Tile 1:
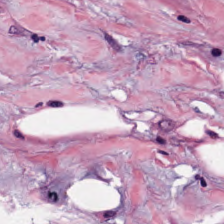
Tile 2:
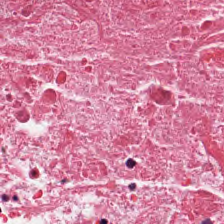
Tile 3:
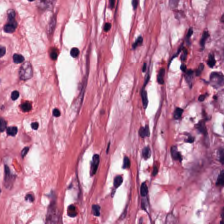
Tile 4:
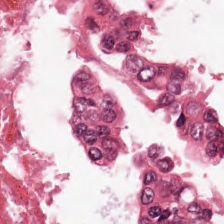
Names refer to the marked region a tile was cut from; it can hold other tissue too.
Stomach tissue of gastric cancer patients, hematoxylin and eosin.
Tile 1: stroma.
Tile 2: debris.
Tile 3: stroma.
Tile 4: tumor epithelium.